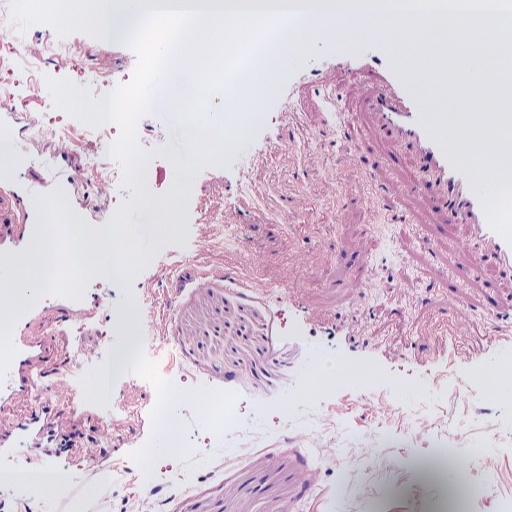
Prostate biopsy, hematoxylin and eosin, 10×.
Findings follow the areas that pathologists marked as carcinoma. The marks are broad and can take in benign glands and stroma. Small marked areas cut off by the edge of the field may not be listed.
No carcinoma. Benign prostate.